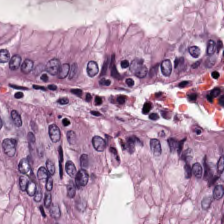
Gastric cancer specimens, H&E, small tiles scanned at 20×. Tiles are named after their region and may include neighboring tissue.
Region of normal mucosa.
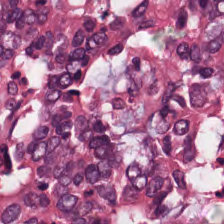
Region of tumor epithelium.